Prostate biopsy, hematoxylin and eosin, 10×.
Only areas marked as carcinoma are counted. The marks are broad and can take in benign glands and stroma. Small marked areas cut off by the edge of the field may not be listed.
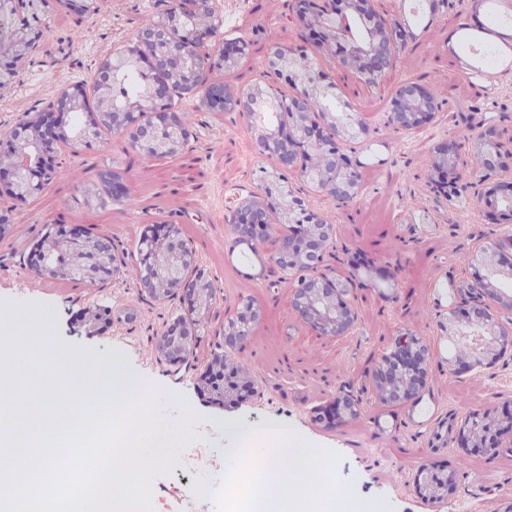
Prostatic adenocarcinoma, Gleason pattern 3 in nearly all of the tissue.